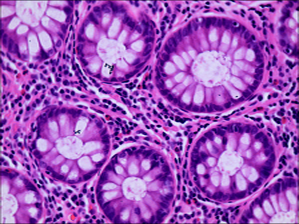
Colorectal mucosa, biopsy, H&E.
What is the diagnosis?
Benign colorectal glands without dysplasia.